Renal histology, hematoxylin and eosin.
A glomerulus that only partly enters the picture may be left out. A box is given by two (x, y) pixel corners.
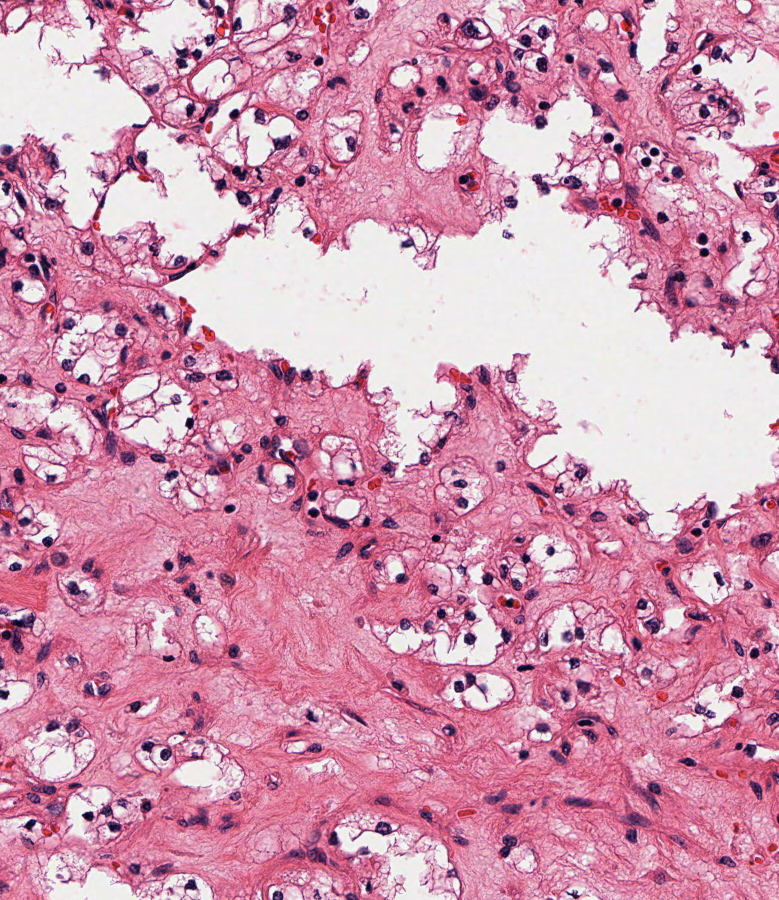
This field holds no glomerulus.